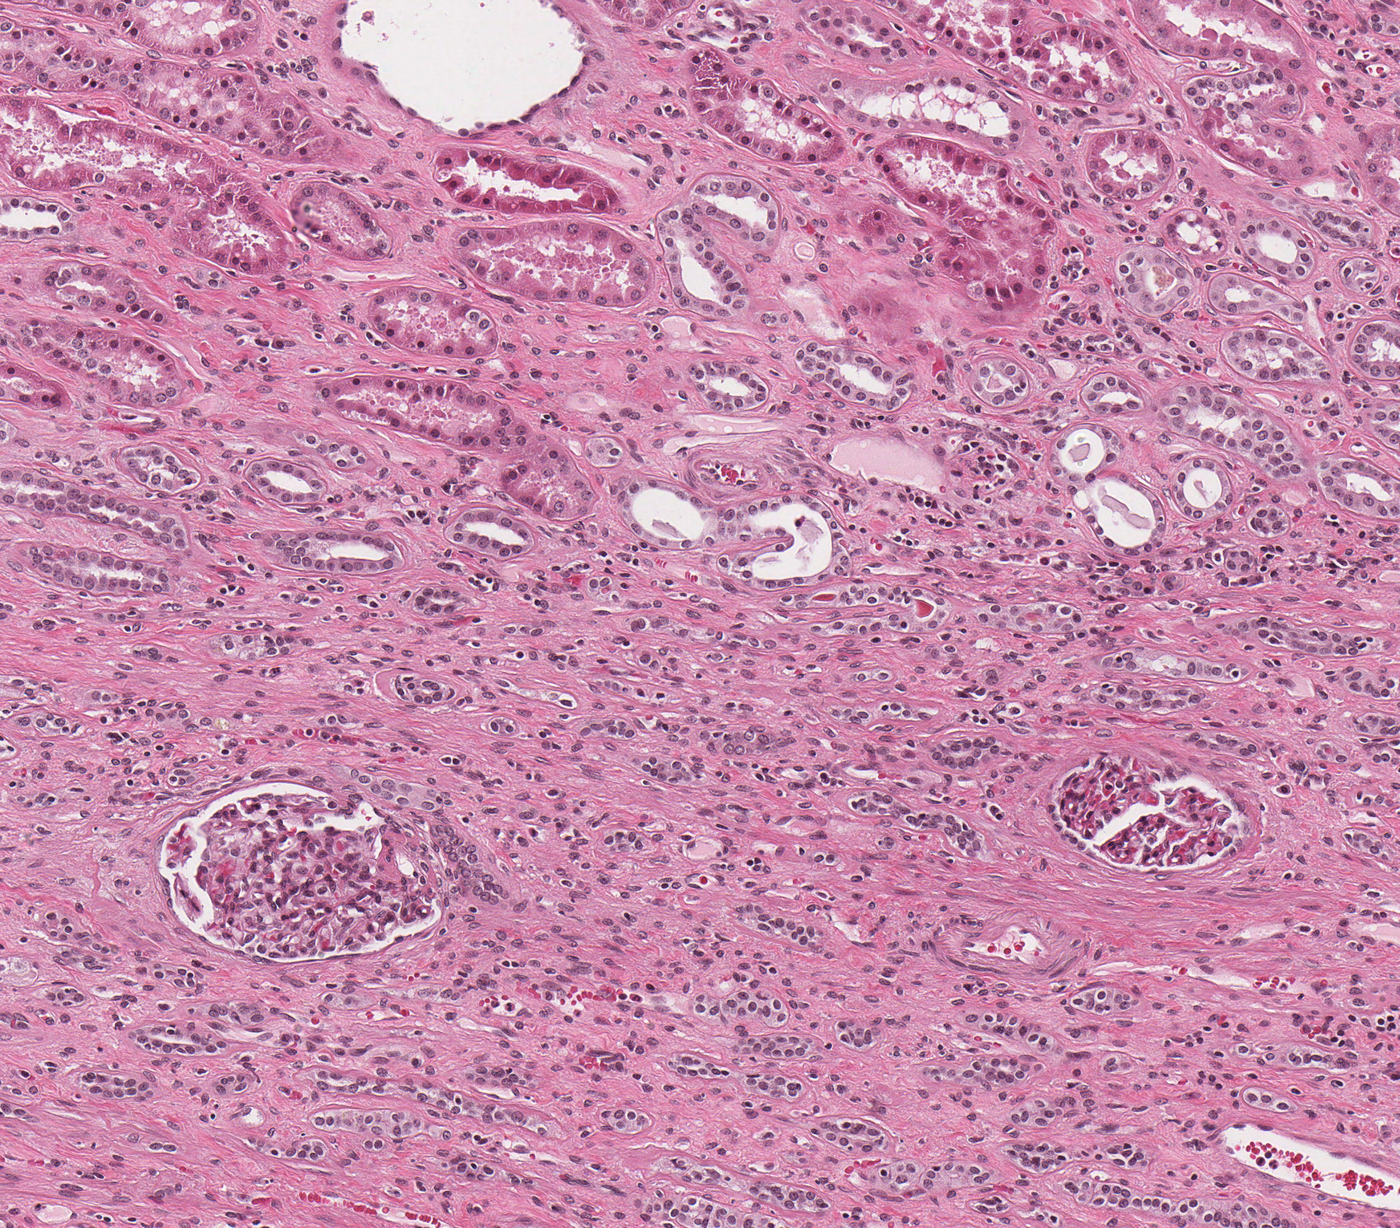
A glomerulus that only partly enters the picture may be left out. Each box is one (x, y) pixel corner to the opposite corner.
Section of human kidney stained with hematoxylin and eosin.
2 glomeruli, none sclerosed.
Normal:
- (143, 770) to (458, 969)
- (1048, 742) to (1258, 879)